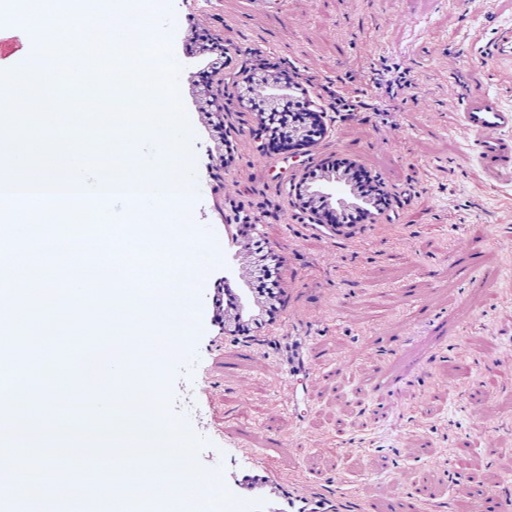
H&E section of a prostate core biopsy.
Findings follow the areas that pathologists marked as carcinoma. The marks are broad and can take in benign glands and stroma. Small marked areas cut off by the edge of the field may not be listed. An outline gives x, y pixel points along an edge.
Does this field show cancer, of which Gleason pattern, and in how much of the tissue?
Benign prostatic tissue; no carcinoma.